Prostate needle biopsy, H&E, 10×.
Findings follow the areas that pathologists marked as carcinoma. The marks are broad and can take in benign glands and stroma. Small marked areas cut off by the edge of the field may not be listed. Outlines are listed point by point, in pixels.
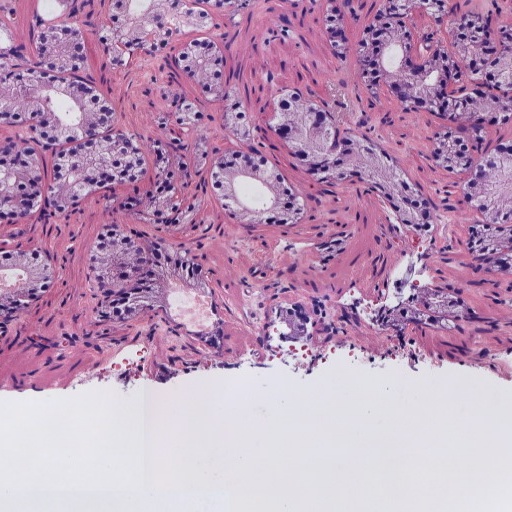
Adenocarcinoma, Gleason pattern 4 in about 85% of the tissue.
Pattern 4:
(0, 11) (0, 350) (27, 311) (68, 290) (82, 295) (87, 332) (149, 313) (218, 357) (220, 239) (258, 232) (251, 341) (262, 352) (419, 332) (469, 348) (502, 337) (469, 292) (479, 276) (511, 279) (511, 0)